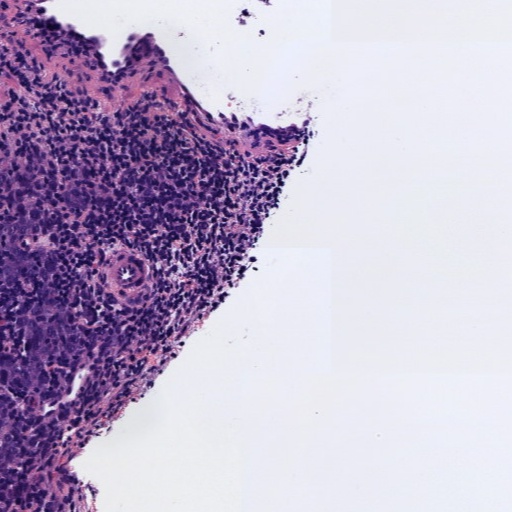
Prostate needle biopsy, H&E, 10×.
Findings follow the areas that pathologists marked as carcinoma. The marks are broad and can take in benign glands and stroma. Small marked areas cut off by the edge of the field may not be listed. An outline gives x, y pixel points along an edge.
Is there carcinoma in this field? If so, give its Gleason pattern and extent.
Yes: adenocarcinoma of the prostate, Gleason pattern 5.
Pattern 5 in about 45% of the tissue.
Pattern 5:
(0, 55) (1, 389) (57, 341) (97, 242) (135, 235) (165, 263) (209, 277) (248, 216) (217, 155) (163, 122) (83, 117)